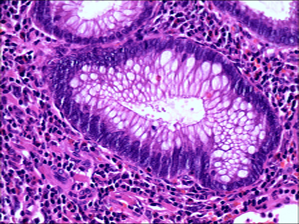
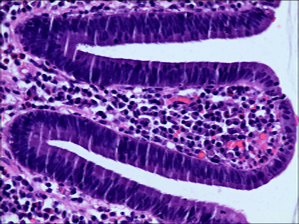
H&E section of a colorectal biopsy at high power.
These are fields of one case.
Impression: low-grade intraepithelial neoplasia.